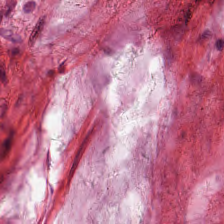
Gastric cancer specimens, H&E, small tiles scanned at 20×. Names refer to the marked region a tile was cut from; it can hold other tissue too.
Mucin.
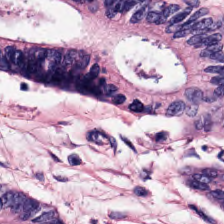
Tumor epithelium.
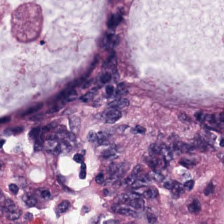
Tumor epithelium.
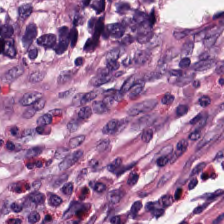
Stroma.
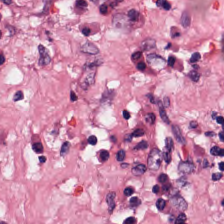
Stroma.
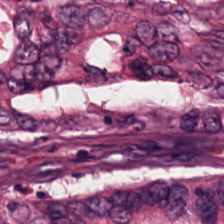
Tumor epithelium.